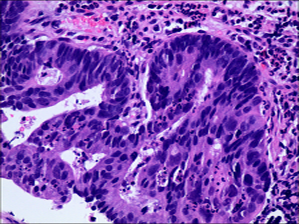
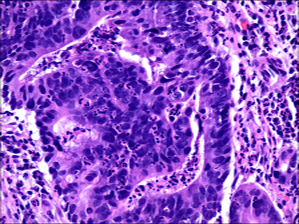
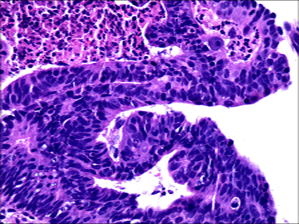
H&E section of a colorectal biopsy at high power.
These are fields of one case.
The findings are those of colorectal adenocarcinoma.